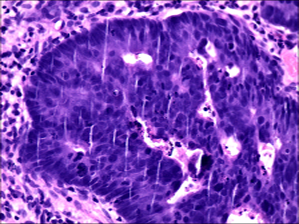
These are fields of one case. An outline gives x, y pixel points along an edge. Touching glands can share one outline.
H&E section of a colorectal biopsy at high power.
Tumor epithelium in the picture above:
23,87 32,124 17,160 34,179 89,186 126,223 298,223 298,102 214,12 93,23
261,0 261,16 267,23 280,25 291,31 298,30 298,0
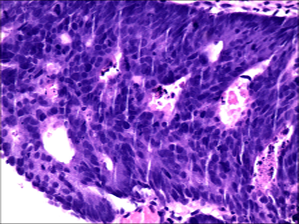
Tumor epithelium in the picture above:
0,0 0,150 48,198 111,223 104,193 136,186 240,223 298,223 298,16
184,223 223,223 221,220 207,214 194,214 187,218
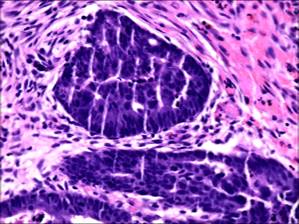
Tumor epithelium in the picture above:
0,202 0,223 130,223 128,212 93,197 41,194
54,86 75,120 111,138 182,122 202,109 208,78 191,56 110,10 96,13 86,36 89,46 78,50
61,168 71,184 81,180 159,195 164,208 182,204 223,214 213,221 164,223 298,223 298,178 256,154 110,149 64,157
Impression: adenocarcinoma.